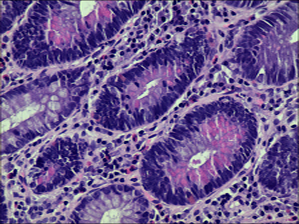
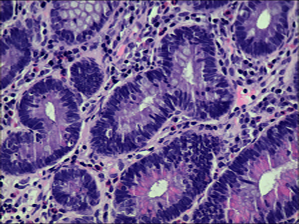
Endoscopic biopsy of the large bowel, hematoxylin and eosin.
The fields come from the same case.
The findings are those of low-grade intraepithelial neoplasia.